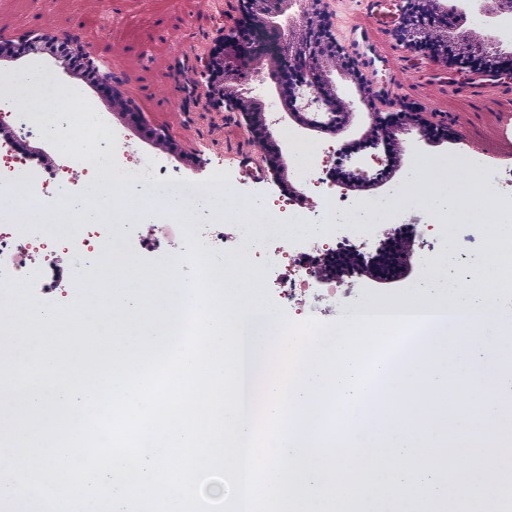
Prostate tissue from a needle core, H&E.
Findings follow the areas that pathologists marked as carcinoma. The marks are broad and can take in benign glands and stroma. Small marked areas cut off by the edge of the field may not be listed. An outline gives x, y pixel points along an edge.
Benign prostatic tissue; no carcinoma.